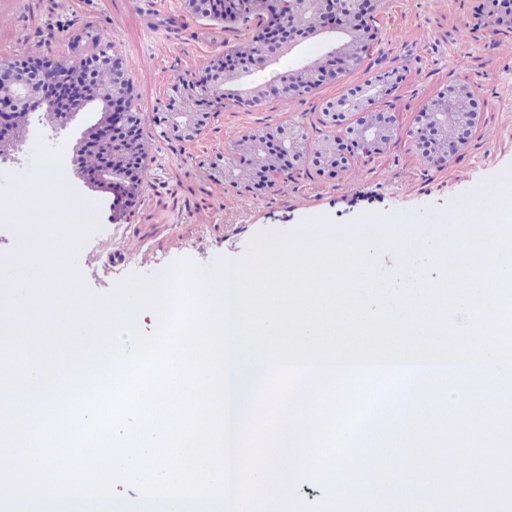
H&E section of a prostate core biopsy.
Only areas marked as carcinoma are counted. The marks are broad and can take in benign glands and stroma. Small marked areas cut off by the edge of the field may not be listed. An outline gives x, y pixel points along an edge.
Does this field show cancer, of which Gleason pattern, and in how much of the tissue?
Yes: adenocarcinoma of the prostate, Gleason pattern 4.
Pattern 4 in about 75% of the tissue.
Pattern 4:
(0, 150) (37, 106) (58, 126) (103, 98) (107, 120) (78, 163) (125, 218) (144, 214) (153, 168) (171, 157) (197, 188) (259, 200) (374, 168) (438, 180) (492, 120) (503, 66) (445, 22) (426, 40) (397, 35) (403, 0) (120, 0) (148, 32) (144, 103) (137, 48) (106, 0) (0, 0)
(465, 10) (462, 22) (468, 35) (484, 42) (511, 44) (511, 0) (492, 0)